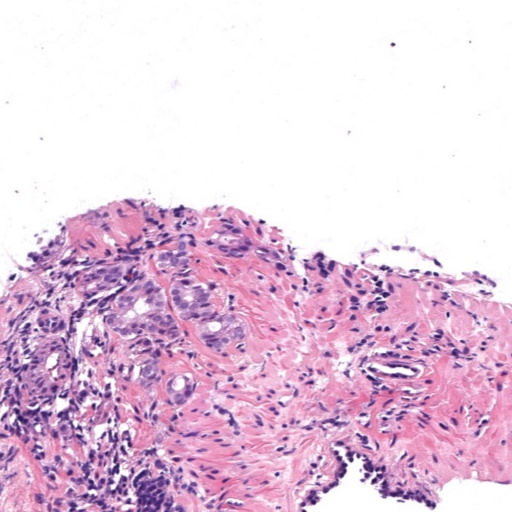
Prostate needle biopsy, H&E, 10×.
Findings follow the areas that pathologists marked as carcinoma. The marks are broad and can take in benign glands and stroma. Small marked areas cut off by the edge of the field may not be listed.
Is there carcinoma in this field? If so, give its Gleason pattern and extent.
Yes: adenocarcinoma of the prostate, Gleason pattern 4.
Pattern 4 in about 10% of the tissue.